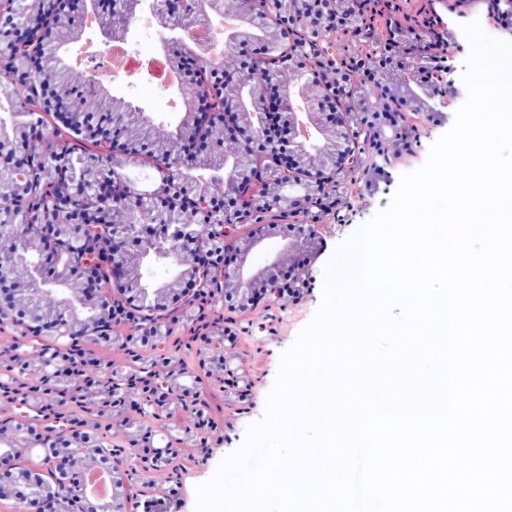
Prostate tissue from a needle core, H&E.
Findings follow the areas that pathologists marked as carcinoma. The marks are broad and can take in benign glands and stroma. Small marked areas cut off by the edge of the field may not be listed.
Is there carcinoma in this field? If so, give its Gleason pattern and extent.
Yes: prostatic adenocarcinoma, Gleason pattern 4.
Pattern 4 in nearly all of the tissue.